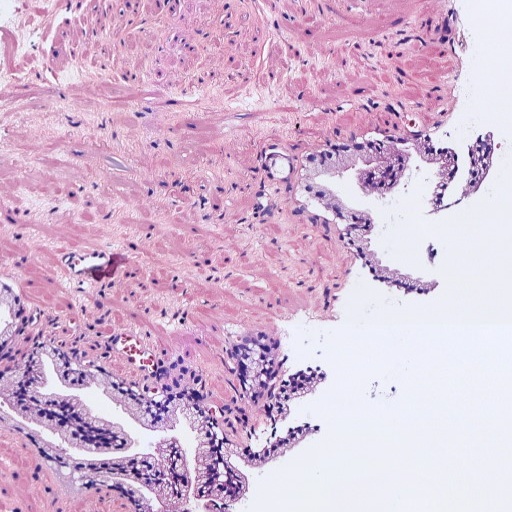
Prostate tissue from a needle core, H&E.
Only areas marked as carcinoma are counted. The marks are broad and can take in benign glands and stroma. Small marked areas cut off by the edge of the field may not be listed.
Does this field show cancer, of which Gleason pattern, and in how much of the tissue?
No carcinoma. Benign prostate.